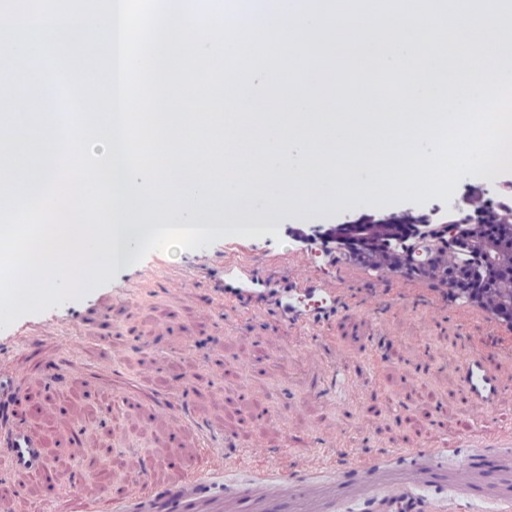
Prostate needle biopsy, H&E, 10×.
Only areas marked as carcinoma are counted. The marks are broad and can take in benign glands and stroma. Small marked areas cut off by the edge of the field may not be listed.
Prostatic adenocarcinoma, Gleason pattern 4 in about 10% of the tissue.
Cribriform pattern: absent.